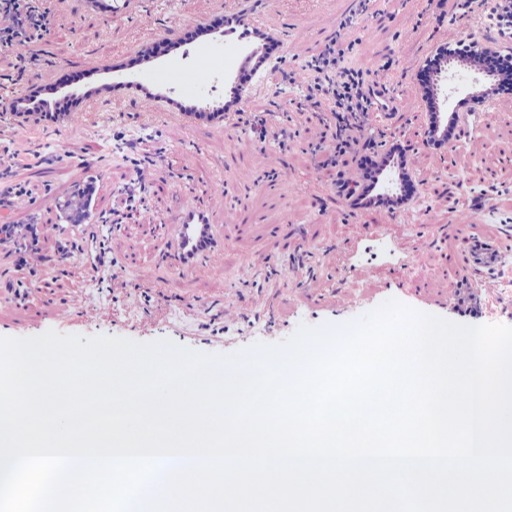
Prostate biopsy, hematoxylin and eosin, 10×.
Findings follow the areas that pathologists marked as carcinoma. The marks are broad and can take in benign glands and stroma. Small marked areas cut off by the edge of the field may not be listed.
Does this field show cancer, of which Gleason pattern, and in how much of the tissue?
Yes: adenocarcinoma, Gleason pattern 5.
Pattern 5 in under 5% of the tissue.